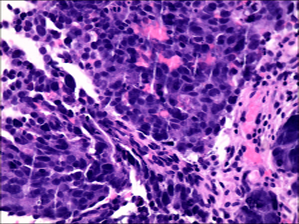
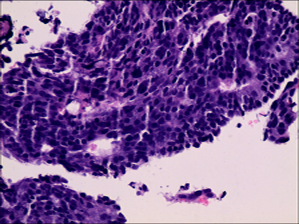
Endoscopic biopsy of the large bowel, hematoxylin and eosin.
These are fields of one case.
Impression: colorectal adenocarcinoma.